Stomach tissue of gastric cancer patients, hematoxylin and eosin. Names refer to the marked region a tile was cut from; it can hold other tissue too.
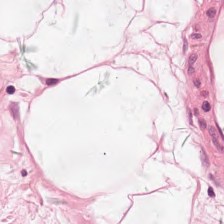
Region of adipose tissue.